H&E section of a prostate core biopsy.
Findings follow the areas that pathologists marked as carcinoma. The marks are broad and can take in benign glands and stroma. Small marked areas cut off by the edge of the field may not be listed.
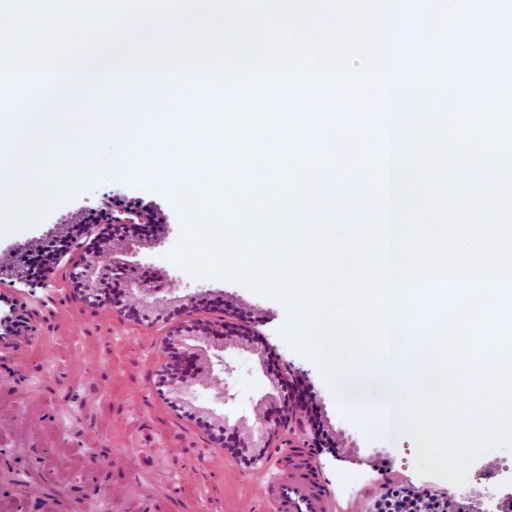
Benign prostatic tissue; no carcinoma.